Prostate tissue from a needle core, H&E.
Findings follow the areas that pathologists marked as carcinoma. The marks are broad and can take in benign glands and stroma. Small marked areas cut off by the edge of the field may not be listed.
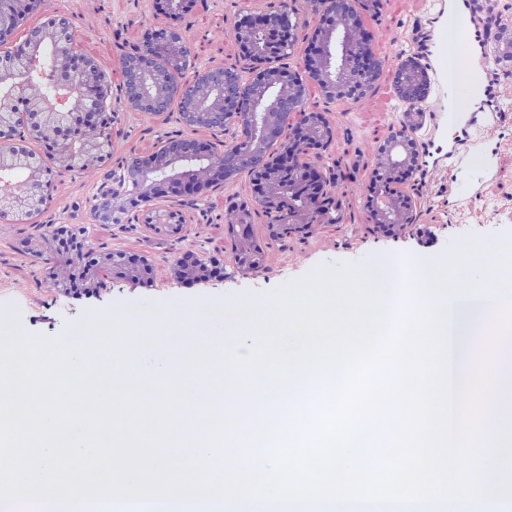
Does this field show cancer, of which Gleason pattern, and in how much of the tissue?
Yes: adenocarcinoma, Gleason pattern 3.
Pattern 3 in about 80% of the tissue.